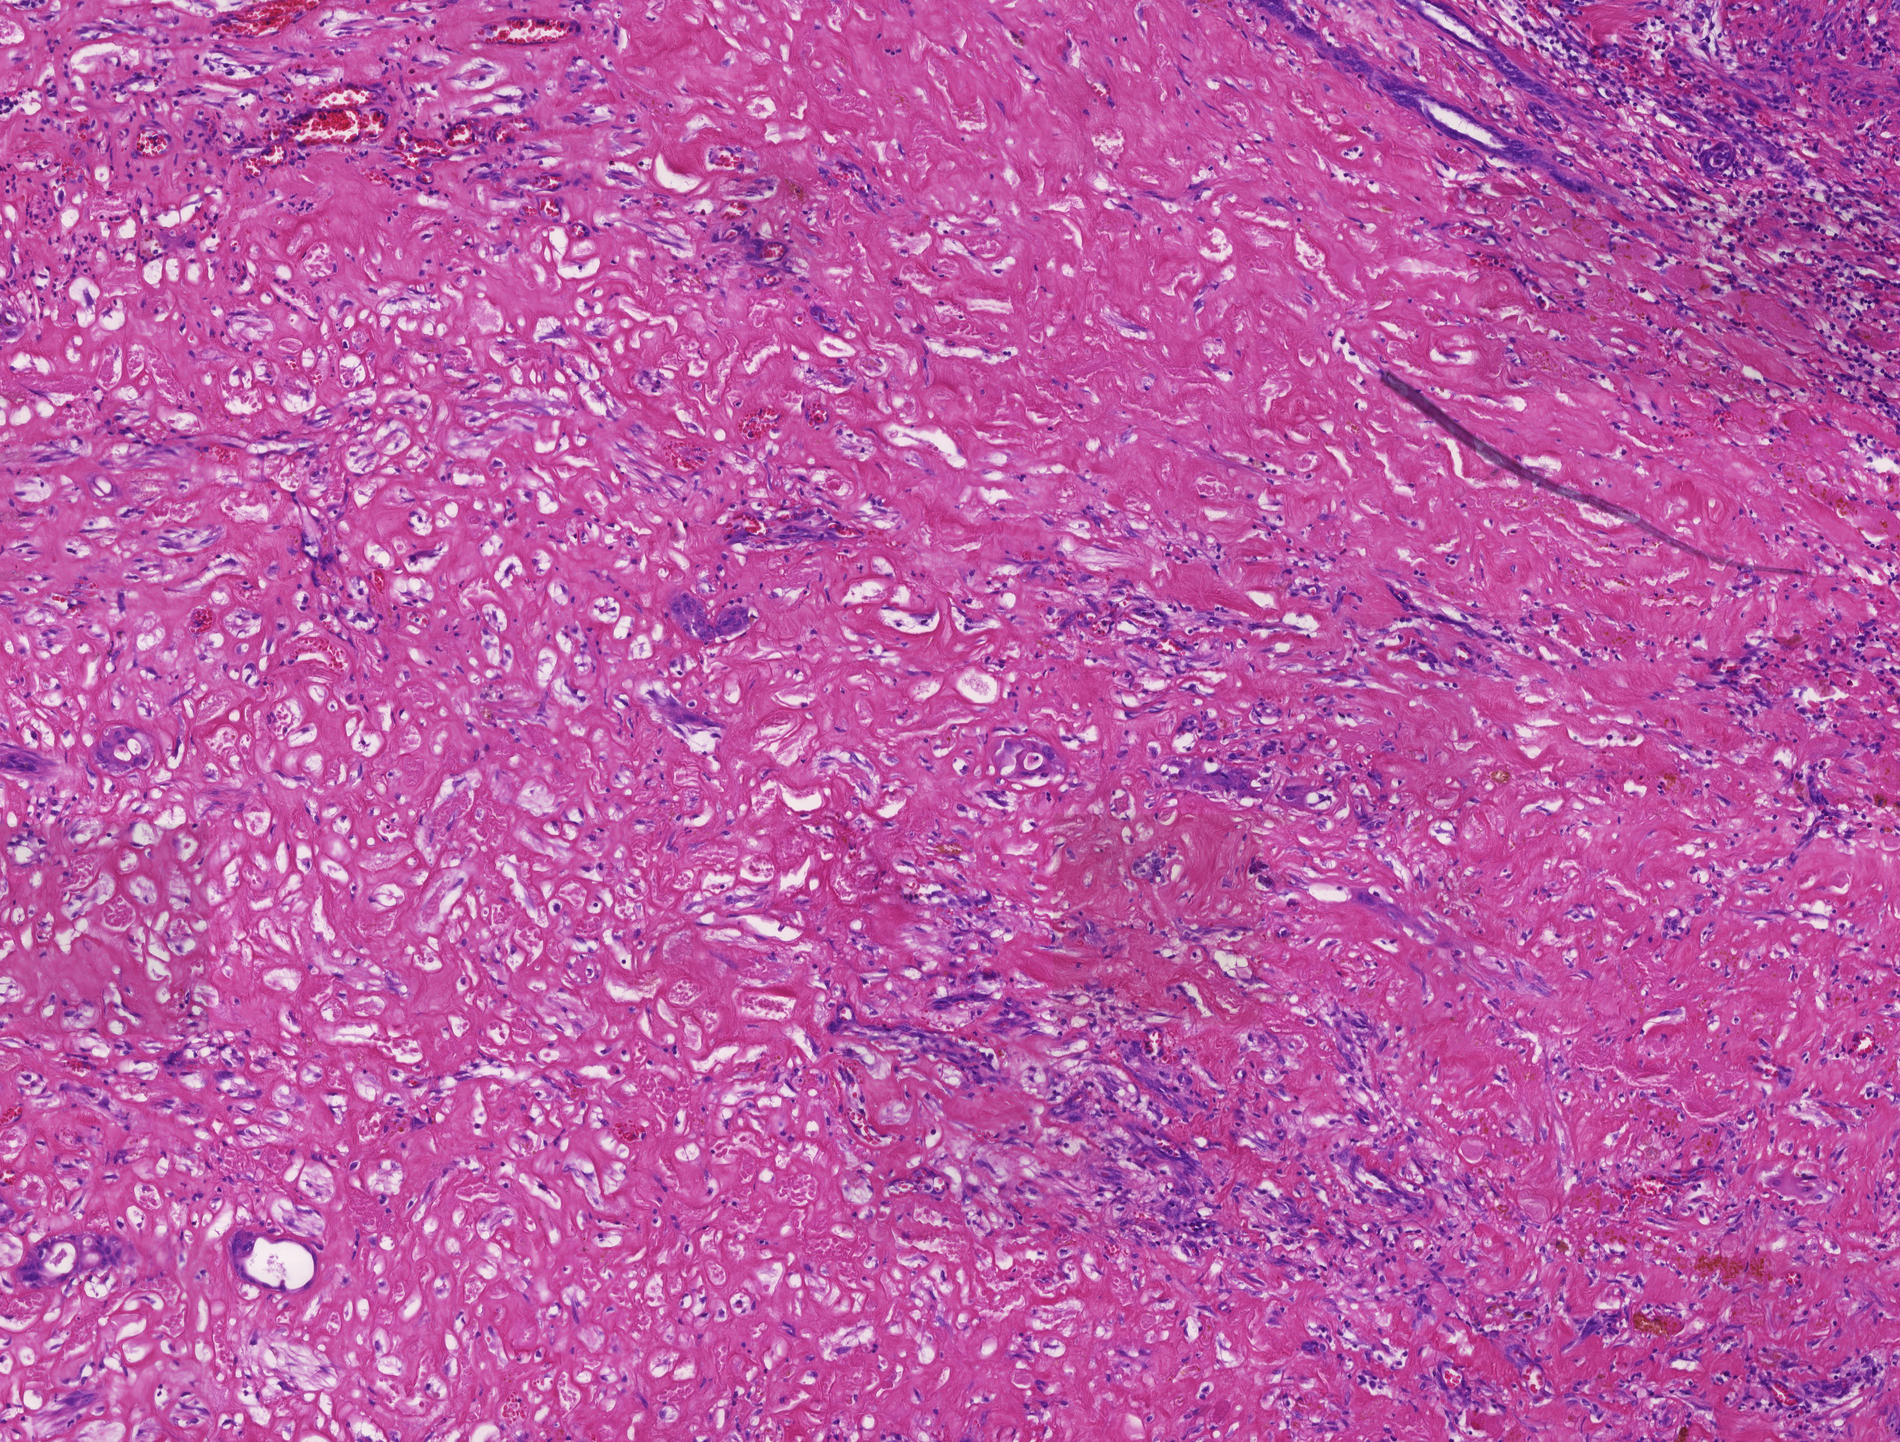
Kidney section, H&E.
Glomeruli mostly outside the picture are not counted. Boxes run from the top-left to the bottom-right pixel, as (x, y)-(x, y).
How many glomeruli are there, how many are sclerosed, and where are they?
No glomeruli in this field.